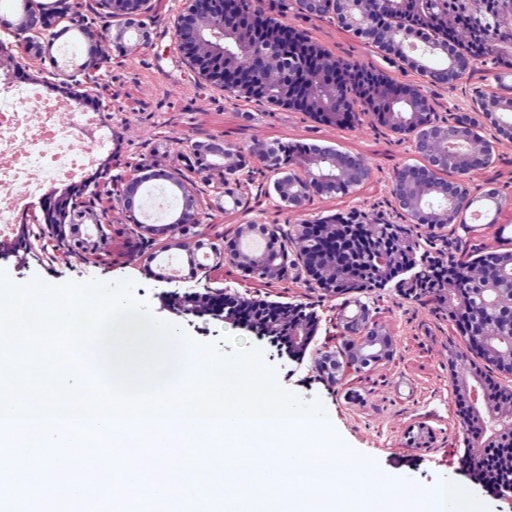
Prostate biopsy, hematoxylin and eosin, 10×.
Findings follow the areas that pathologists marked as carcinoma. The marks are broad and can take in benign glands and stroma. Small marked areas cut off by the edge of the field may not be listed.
Adenocarcinoma of the prostate, Gleason pattern 3 in about 30% and pattern 4 in about 5% of the tissue.